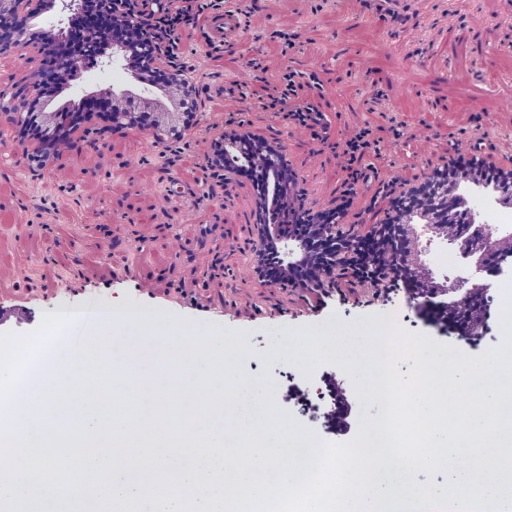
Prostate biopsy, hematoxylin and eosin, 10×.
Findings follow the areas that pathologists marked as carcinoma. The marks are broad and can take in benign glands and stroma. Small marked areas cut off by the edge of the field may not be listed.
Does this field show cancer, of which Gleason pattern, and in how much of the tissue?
No carcinoma. Benign prostate.